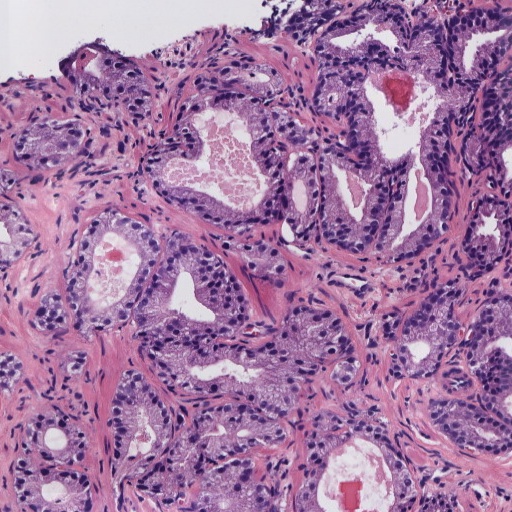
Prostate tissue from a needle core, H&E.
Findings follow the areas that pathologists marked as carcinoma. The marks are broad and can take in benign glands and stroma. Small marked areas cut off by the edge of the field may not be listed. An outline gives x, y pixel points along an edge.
Adenocarcinoma of the prostate, Gleason pattern 3 in about 90% of the tissue.
Pattern 3:
(511, 0) (444, 19) (307, 0) (284, 31) (305, 49) (291, 88) (243, 48) (158, 78) (104, 46) (59, 72) (0, 165) (0, 287) (34, 252) (32, 187) (119, 183) (76, 209) (23, 313) (43, 341) (125, 349) (111, 380) (76, 350) (52, 387) (30, 341) (0, 346) (13, 511) (463, 511) (394, 397) (410, 380) (472, 459) (511, 453)